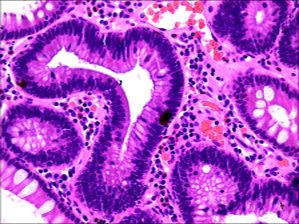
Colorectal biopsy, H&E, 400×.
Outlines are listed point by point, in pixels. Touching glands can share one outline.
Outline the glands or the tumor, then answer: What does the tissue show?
Epithelium:
(0, 39) (18, 38) (50, 23) (65, 11) (66, 0) (2, 0)
(12, 109) (0, 124) (0, 221) (80, 223) (62, 197) (31, 171) (75, 155) (80, 139) (72, 123) (46, 108)
(69, 20) (38, 35) (13, 59) (16, 83) (39, 97) (63, 97) (74, 89) (103, 93) (112, 120) (77, 179) (76, 194) (96, 210) (119, 212) (144, 191) (152, 152) (180, 102) (182, 73) (175, 48) (156, 31) (99, 37) (84, 19)
(180, 155) (171, 181) (185, 223) (298, 223) (298, 188) (277, 180) (257, 184) (214, 147)
(223, 0) (213, 18) (212, 28) (218, 36) (246, 51) (268, 49) (285, 16) (285, 0)
(238, 78) (233, 87) (236, 105) (252, 129) (298, 160) (298, 90) (267, 76)
(298, 14) (285, 27) (284, 35) (279, 43) (280, 60) (294, 67) (298, 66)
Low-grade dysplasia (intraepithelial neoplasia).